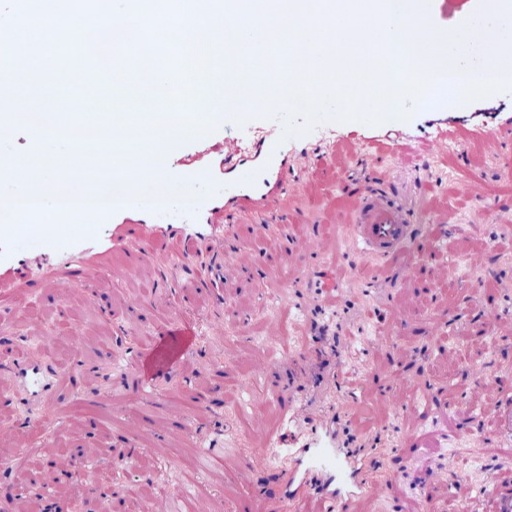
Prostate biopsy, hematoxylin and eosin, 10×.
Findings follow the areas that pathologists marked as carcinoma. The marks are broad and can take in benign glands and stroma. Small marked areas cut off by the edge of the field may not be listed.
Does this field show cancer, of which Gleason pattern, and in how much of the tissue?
Benign prostatic tissue; no carcinoma.